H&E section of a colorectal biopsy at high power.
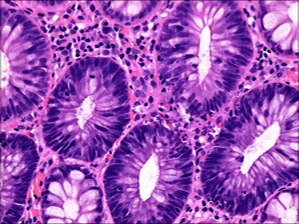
Diagnosis: low-grade dysplasia (intraepithelial neoplasia).